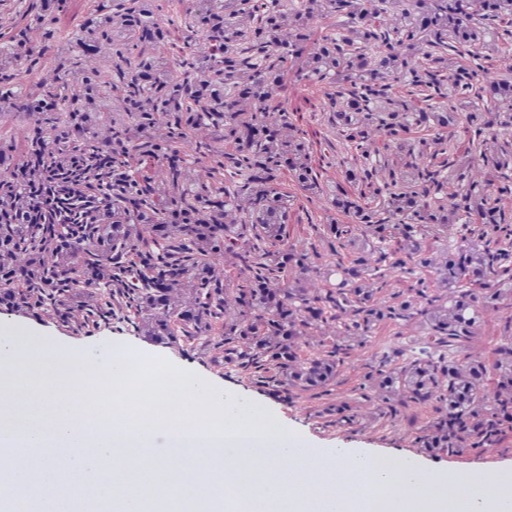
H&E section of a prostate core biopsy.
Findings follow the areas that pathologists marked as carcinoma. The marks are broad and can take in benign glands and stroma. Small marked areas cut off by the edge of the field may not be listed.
Adenocarcinoma, Gleason pattern 5 in nearly all of the tissue.